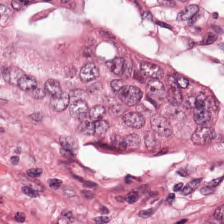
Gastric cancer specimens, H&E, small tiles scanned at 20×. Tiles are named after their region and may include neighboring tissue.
Tissue class: tumor epithelium.
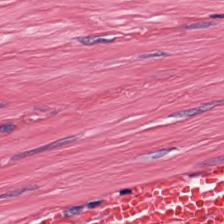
Tissue class: muscle.
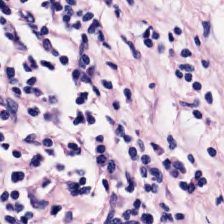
Tissue class: lymphocyte aggregate.
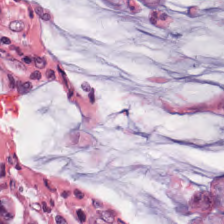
Tissue class: mucus.
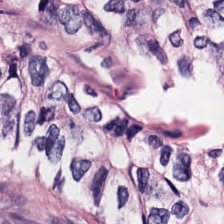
Tissue class: tumor epithelium.
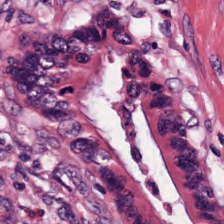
Tissue class: tumor epithelium.